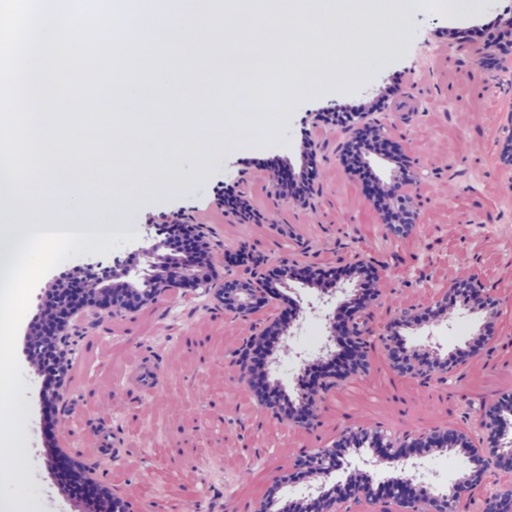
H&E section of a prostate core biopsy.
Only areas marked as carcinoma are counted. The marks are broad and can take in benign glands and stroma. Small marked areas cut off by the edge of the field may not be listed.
No carcinoma. Benign prostate.